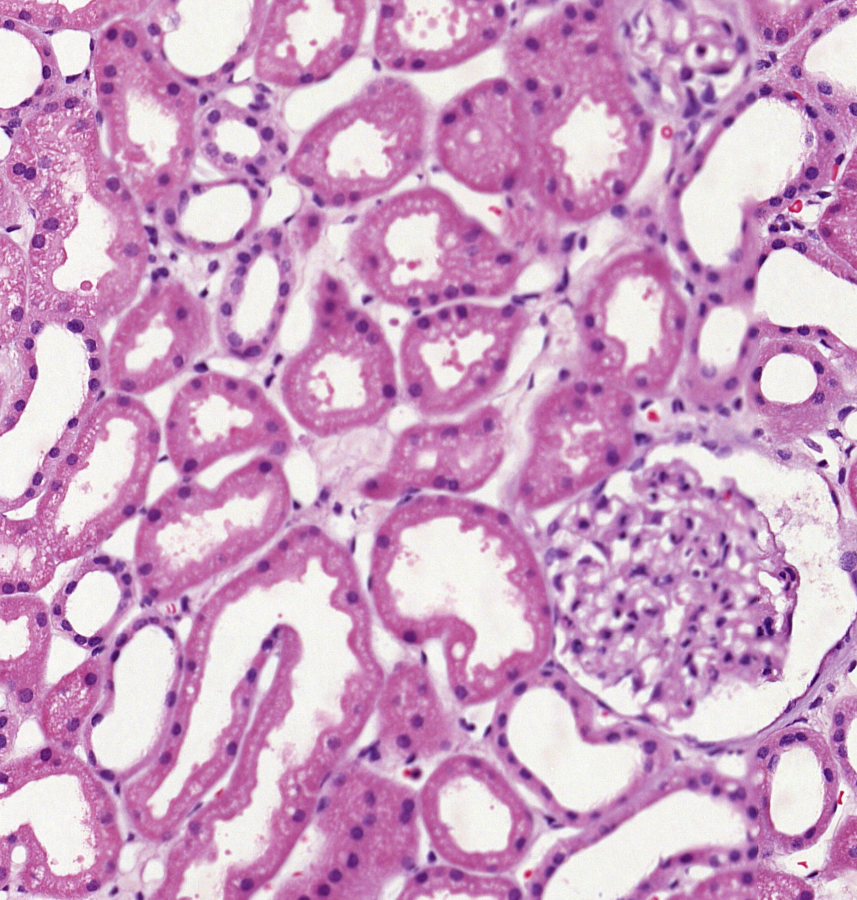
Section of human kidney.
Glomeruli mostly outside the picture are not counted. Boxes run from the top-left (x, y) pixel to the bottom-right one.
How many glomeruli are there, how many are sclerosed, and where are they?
One normal glomerulus.
Normal:
- (528, 403) to (856, 750) (cut by the edge)